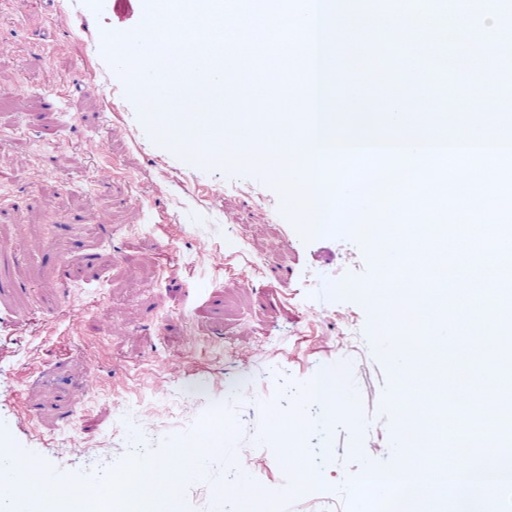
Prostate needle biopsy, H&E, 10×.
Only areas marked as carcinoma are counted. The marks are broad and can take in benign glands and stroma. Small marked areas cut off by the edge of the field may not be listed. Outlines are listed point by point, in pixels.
No carcinoma. Benign prostate.